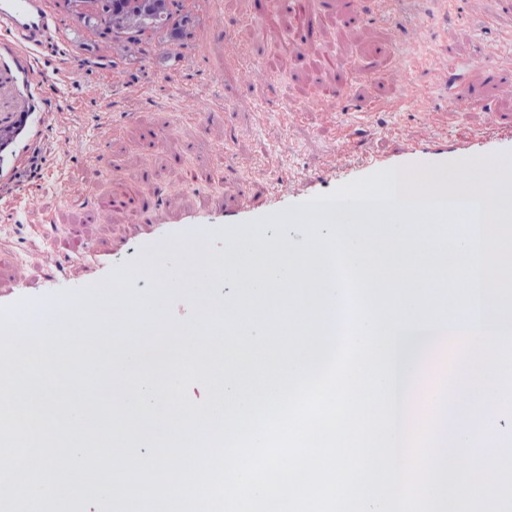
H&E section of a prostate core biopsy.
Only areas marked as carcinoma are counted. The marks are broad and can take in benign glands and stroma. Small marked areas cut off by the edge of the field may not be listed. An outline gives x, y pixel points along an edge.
Adenocarcinoma, Gleason pattern 4 in about 5% of the tissue.
Cribriform pattern: absent.
Pattern 4:
65,0 82,11 60,27 60,34 76,51 96,56 99,43 129,54 136,66 148,71 172,72 177,68 181,54 177,48 186,43 185,24 174,20 169,0